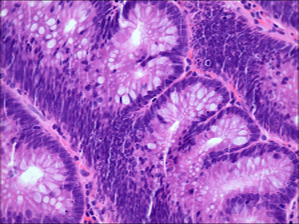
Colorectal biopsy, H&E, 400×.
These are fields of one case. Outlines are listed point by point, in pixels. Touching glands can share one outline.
Glands in the picture above:
0,2 0,77 59,117 122,223 285,223 298,160 267,144 232,153 259,135 237,107 198,125 229,99 218,80 182,80 134,118 182,72 171,0
0,91 0,223 79,223 83,196 71,158
187,0 198,9 193,45 202,67 232,74 261,124 298,142 298,48 252,31 223,10 222,0
255,0 264,9 271,12 274,17 279,17 298,29 298,0
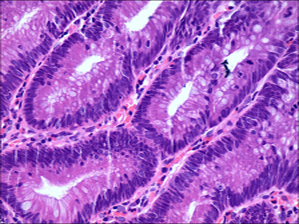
Glands in the picture above:
95,0 0,2 0,119 9,91 18,86 21,73 33,66 52,38
157,161 150,147 123,130 97,134 72,150 20,149 0,156 0,197 33,223 84,223 129,197 152,176
187,0 105,0 95,21 57,45 35,73 25,99 26,120 35,128 65,127 86,118 96,121 115,110 133,75 155,58
298,0 249,0 221,32 210,31 151,85 132,124 173,154 221,121 284,56 259,93 264,98 234,129 195,150 174,187 135,223 215,223 225,204 271,186 298,193
275,220 265,209 264,204 257,204 248,210 240,210 231,223 275,223
Impression: low-grade intraepithelial neoplasia.